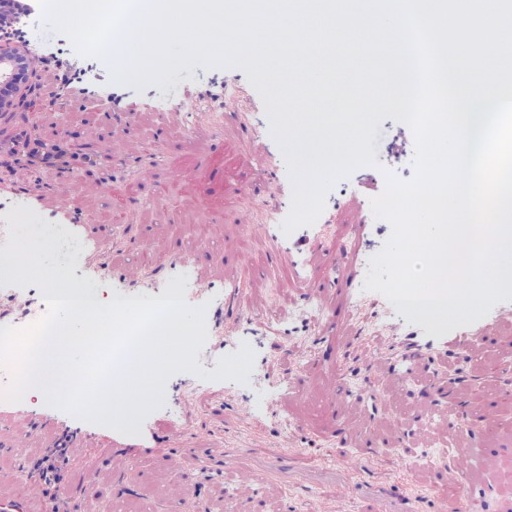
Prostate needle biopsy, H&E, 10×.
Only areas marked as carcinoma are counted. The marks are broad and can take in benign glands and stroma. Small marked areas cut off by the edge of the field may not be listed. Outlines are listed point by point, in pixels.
Benign prostatic tissue; no carcinoma.